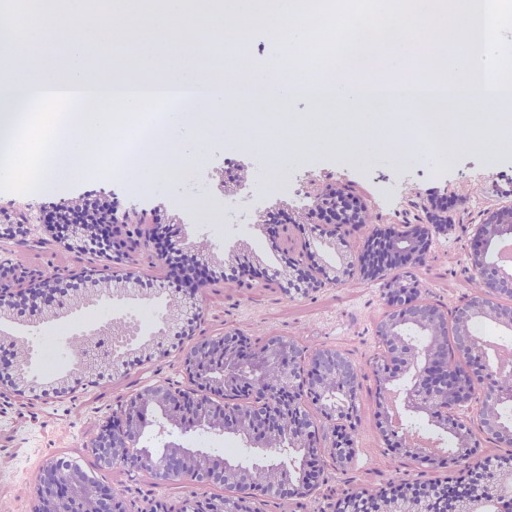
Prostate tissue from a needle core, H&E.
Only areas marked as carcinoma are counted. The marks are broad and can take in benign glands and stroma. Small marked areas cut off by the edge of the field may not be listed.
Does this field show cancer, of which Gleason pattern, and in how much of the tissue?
Yes: prostatic adenocarcinoma, Gleason pattern 3.
Pattern 3 in nearly all of the tissue.